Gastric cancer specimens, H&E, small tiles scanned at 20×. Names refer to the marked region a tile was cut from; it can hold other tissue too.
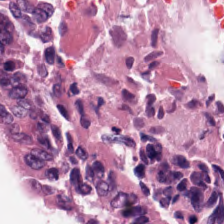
Region of tumor epithelium.
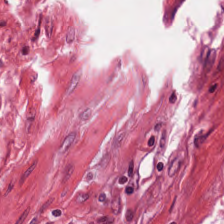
Region of smooth muscle.
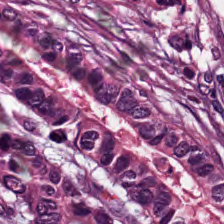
Region of tumor epithelium.
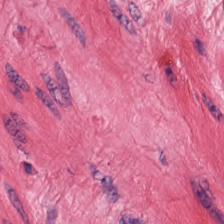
Region of smooth muscle.
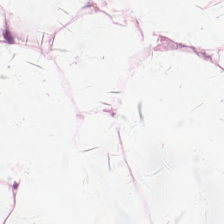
Region of adipose tissue.
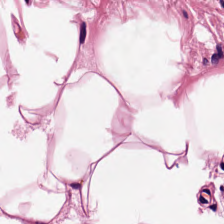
Region of adipose tissue.
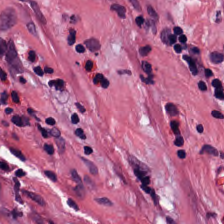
Region of stroma.
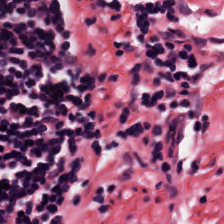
Region of lymphocyte aggregate.